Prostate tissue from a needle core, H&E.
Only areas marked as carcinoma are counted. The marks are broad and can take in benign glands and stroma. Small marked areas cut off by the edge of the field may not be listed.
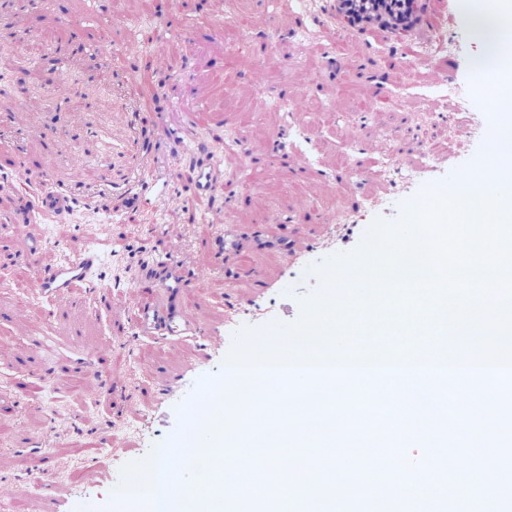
Benign prostatic tissue; no carcinoma.